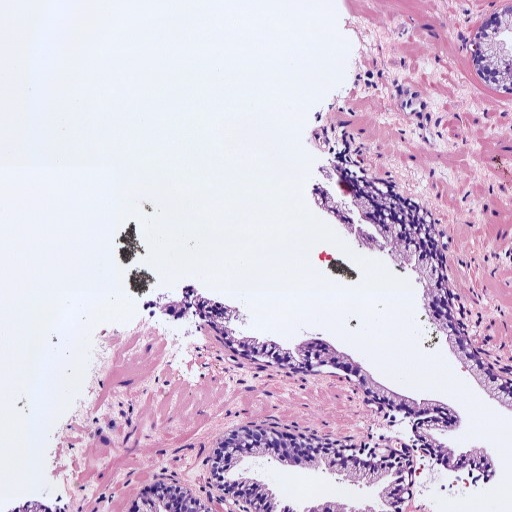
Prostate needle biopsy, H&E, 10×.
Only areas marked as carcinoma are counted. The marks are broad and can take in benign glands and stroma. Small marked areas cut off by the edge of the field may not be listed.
No carcinoma. Benign prostate.